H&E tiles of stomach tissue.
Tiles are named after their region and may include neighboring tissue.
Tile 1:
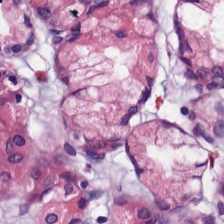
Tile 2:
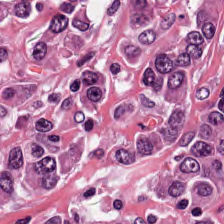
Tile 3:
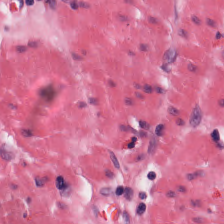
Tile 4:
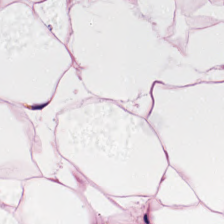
Tile 1: normal gastric mucosa.
Tile 2: tumor epithelium.
Tile 3: smooth muscle.
Tile 4: adipose tissue.